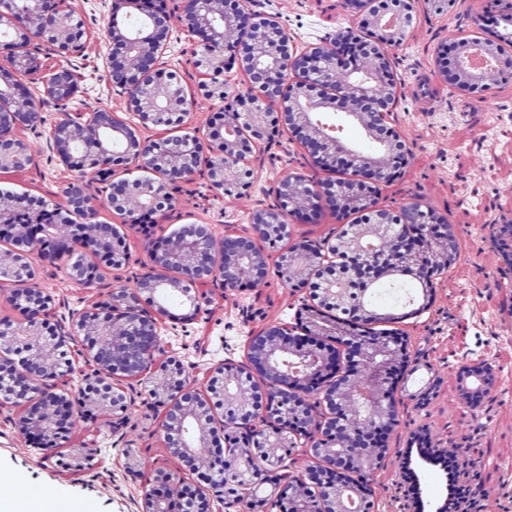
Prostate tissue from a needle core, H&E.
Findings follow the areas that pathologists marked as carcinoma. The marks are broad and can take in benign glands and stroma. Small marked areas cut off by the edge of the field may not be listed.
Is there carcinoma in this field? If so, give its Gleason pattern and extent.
Yes: prostatic adenocarcinoma, Gleason patterns 3 and 4.
Pattern 3 in about 70% and pattern 4 in about 10% of the tissue.